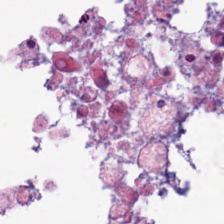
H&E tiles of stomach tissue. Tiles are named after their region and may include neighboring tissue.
Debris.